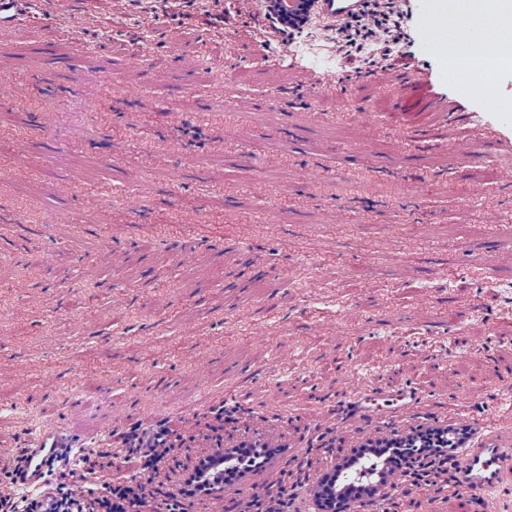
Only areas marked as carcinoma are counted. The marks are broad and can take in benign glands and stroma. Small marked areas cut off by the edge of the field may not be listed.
H&E section of a prostate core biopsy.
No carcinoma. Benign prostate.